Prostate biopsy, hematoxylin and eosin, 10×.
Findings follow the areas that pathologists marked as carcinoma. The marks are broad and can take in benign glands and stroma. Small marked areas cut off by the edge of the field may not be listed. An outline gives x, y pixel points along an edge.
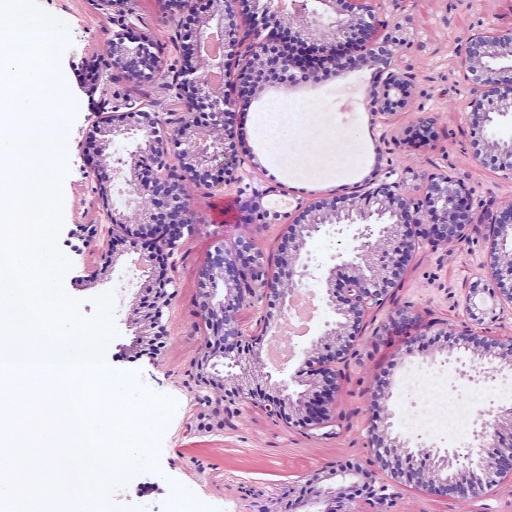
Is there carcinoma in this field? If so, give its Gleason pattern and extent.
Yes: adenocarcinoma, Gleason pattern 3.
Pattern 3 in nearly all of the tissue.
Pattern 3:
41,0 75,20 67,283 137,272 109,359 183,396 174,466 348,470 400,511 511,480 511,402 454,447 394,410 408,360 511,371 511,0